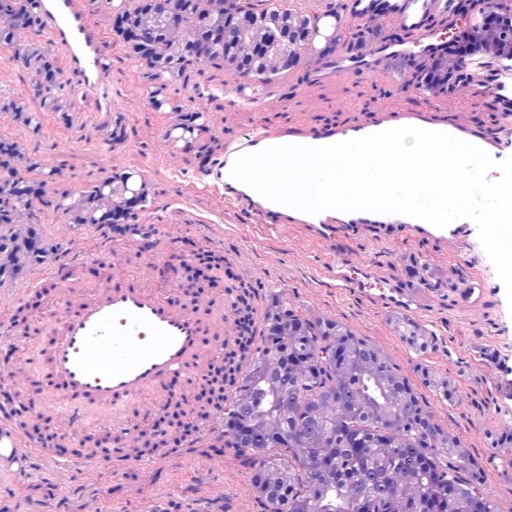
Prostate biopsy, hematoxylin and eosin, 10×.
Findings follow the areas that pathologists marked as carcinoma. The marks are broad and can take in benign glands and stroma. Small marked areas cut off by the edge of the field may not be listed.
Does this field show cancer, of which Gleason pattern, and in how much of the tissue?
Yes: adenocarcinoma, Gleason pattern 4.
Pattern 4 in about 15% of the tissue.
No cribriform glands.